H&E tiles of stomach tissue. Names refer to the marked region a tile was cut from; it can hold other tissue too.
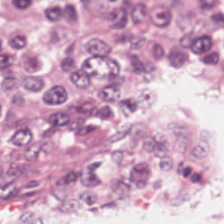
Tumor epithelium.
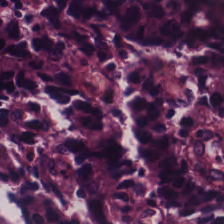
Tumor epithelium.
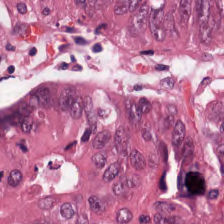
Tumor epithelium.
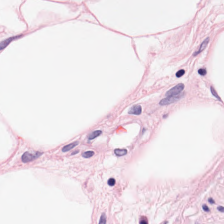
Adipose tissue.